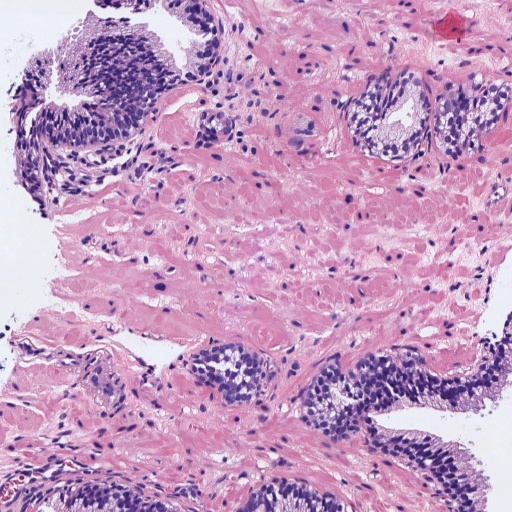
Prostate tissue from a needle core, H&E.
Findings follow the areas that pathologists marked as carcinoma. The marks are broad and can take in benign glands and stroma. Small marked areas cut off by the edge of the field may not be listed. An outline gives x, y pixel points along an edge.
Benign prostatic tissue; no carcinoma.